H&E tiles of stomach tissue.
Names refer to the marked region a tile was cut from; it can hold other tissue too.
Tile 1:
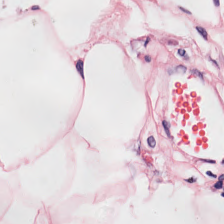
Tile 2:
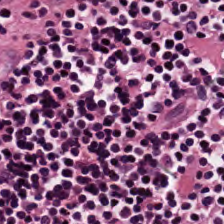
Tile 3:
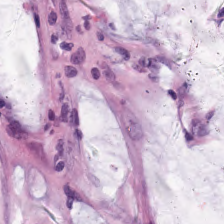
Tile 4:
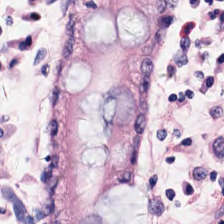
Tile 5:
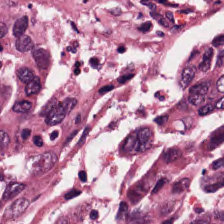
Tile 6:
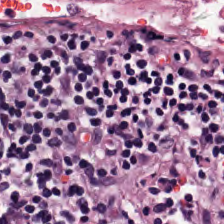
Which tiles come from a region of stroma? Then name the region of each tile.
None of them.
Tile 1: adipose tissue.
Tile 2: lymphocyte aggregate.
Tile 3: mucin.
Tile 4: normal gastric mucosa.
Tile 5: tumor epithelium.
Tile 6: lymphocyte aggregate.